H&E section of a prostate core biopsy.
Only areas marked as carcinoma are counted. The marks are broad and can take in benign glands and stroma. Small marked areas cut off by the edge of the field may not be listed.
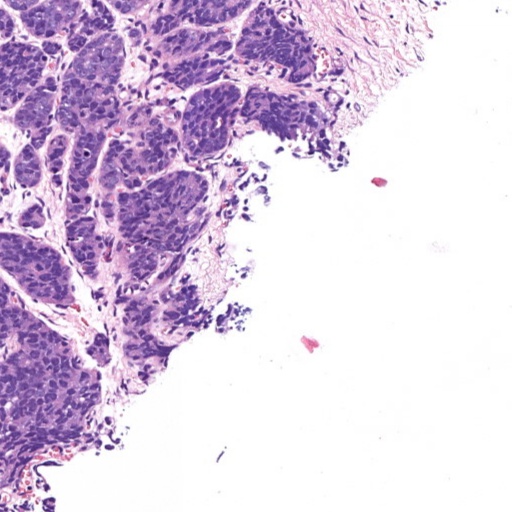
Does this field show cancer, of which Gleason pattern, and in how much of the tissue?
Yes: adenocarcinoma of the prostate, Gleason pattern 5.
Pattern 5 in about 75% of the tissue.